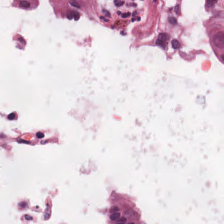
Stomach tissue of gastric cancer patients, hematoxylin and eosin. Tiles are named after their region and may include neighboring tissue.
Tissue type: mucus.